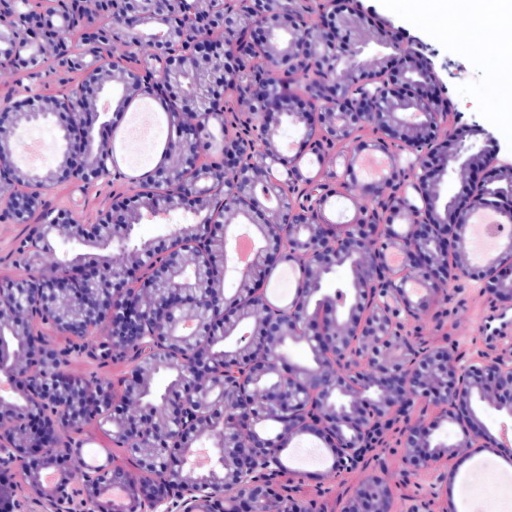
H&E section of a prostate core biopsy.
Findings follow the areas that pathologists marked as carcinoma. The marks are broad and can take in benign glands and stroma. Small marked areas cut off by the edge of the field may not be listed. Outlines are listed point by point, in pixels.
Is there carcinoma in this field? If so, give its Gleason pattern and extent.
Yes: prostatic adenocarcinoma, Gleason pattern 4.
Pattern 4 in under 5% of the tissue.
Pattern 4:
0,108 127,0 0,0